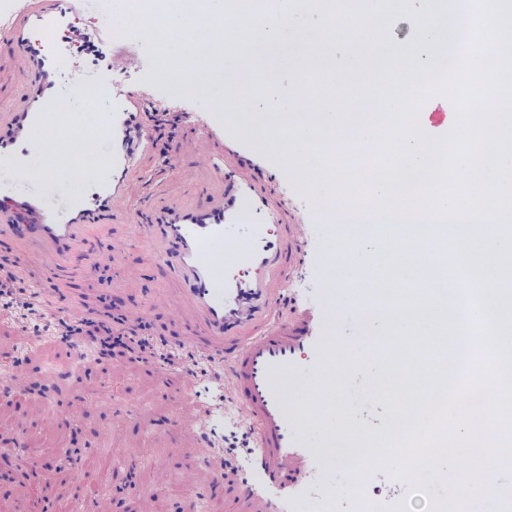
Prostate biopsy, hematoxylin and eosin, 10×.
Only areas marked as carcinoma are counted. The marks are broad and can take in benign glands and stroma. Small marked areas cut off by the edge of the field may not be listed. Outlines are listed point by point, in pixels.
Benign prostatic tissue; no carcinoma.